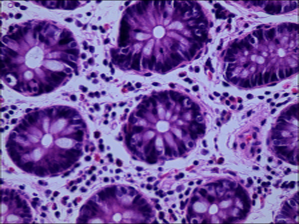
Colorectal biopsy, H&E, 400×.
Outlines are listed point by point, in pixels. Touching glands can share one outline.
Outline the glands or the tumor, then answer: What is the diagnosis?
Glands:
54,21 32,19 10,26 5,35 0,33 0,79 24,95 52,91 76,73 78,46 72,33
0,189 0,223 34,223 26,202 13,190
75,109 50,106 27,113 10,131 8,154 15,164 43,176 73,163 81,154 84,121
31,0 35,4 47,8 74,9 89,1 89,0
77,223 156,223 147,202 134,188 116,185 94,194 80,208
111,58 123,70 141,66 168,70 210,41 206,17 196,0 137,0 123,12
183,93 152,91 130,113 124,125 126,144 146,162 176,158 203,135 205,124 199,107
249,195 240,185 230,180 216,180 196,187 187,208 187,221 236,223 247,215
298,24 284,22 235,39 224,58 224,78 236,85 251,86 297,72
233,0 246,7 261,6 267,13 279,14 298,7 298,0
294,104 281,113 271,128 276,156 298,164 298,104
298,192 283,205 280,213 275,218 275,223 298,223
Benign colorectal glands without dysplasia.